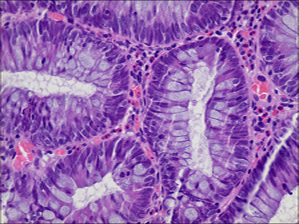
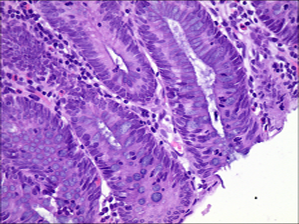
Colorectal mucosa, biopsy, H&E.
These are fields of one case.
The findings are those of low-grade intraepithelial neoplasia.